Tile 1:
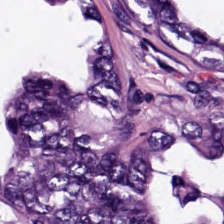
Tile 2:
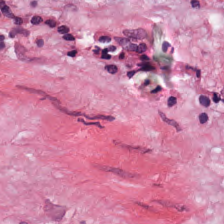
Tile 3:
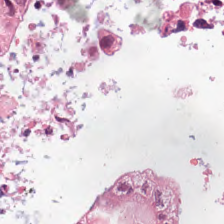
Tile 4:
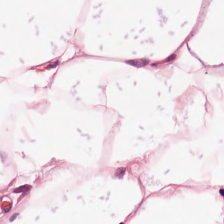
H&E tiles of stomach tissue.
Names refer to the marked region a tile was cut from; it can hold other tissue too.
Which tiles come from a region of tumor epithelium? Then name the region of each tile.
Tile 1.
Tile 1: tumor epithelium.
Tile 2: stroma.
Tile 3: debris.
Tile 4: adipose tissue.